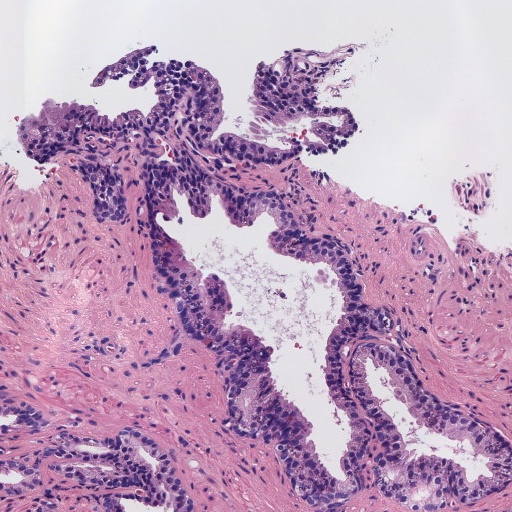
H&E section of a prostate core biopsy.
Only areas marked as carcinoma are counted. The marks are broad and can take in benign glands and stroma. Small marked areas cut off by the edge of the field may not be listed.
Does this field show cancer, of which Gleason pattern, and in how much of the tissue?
Benign prostatic tissue; no carcinoma.